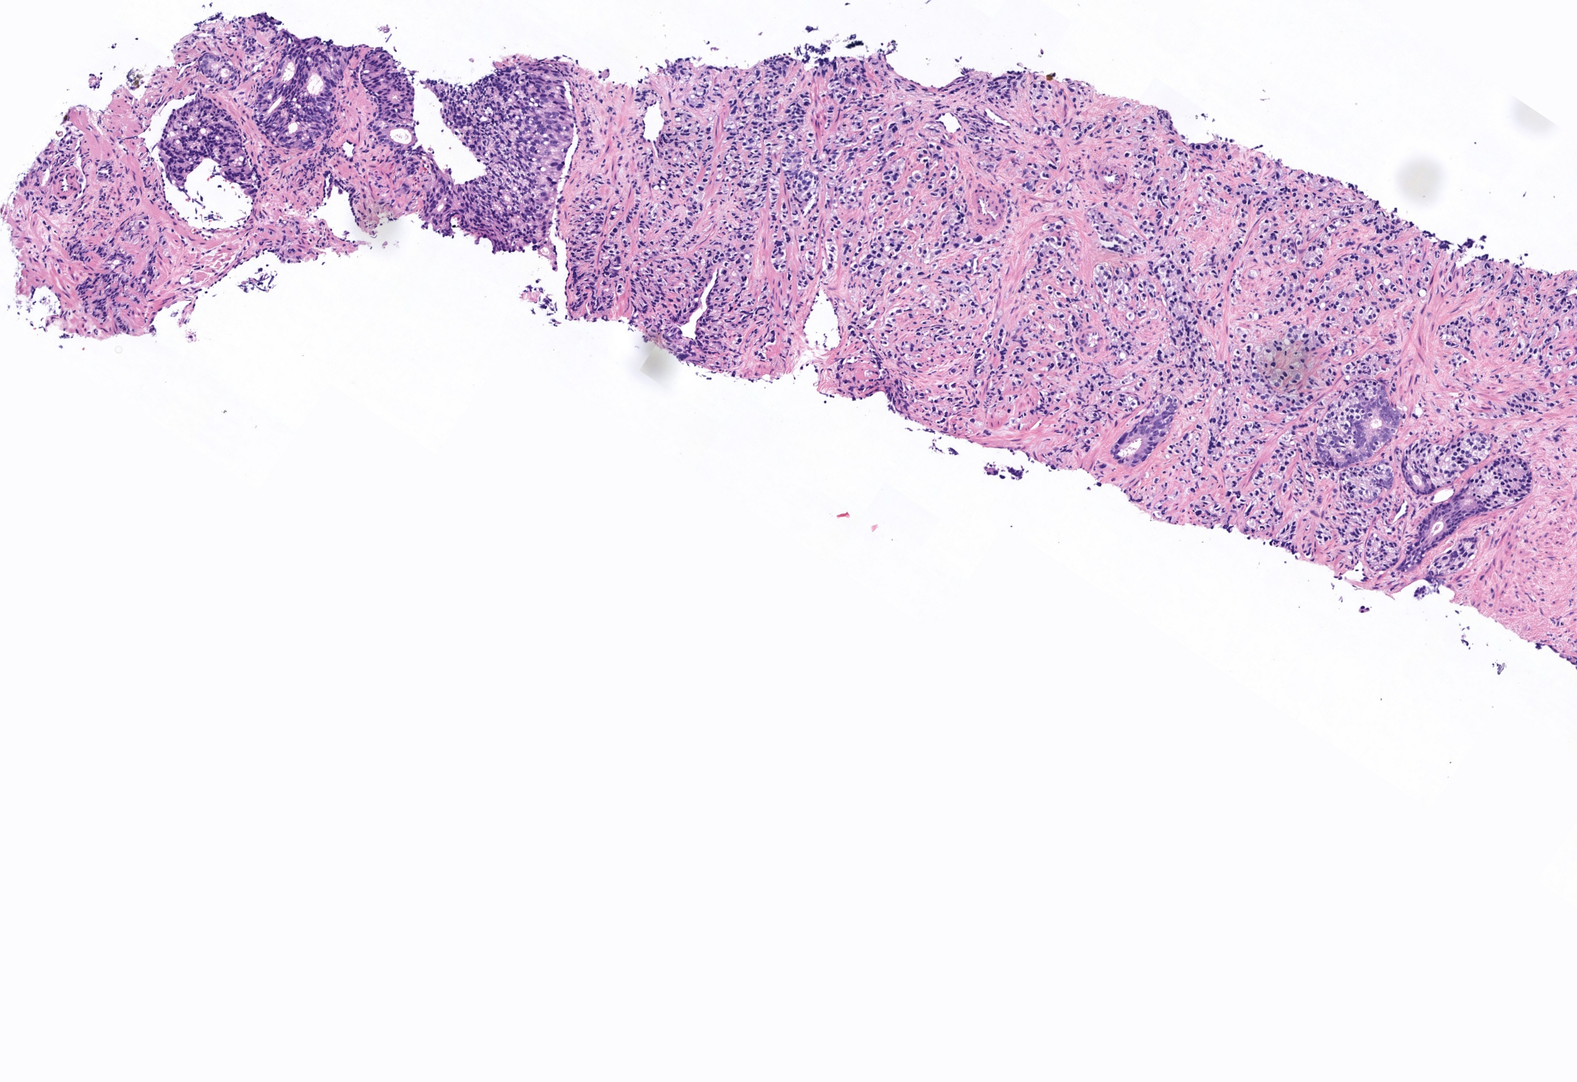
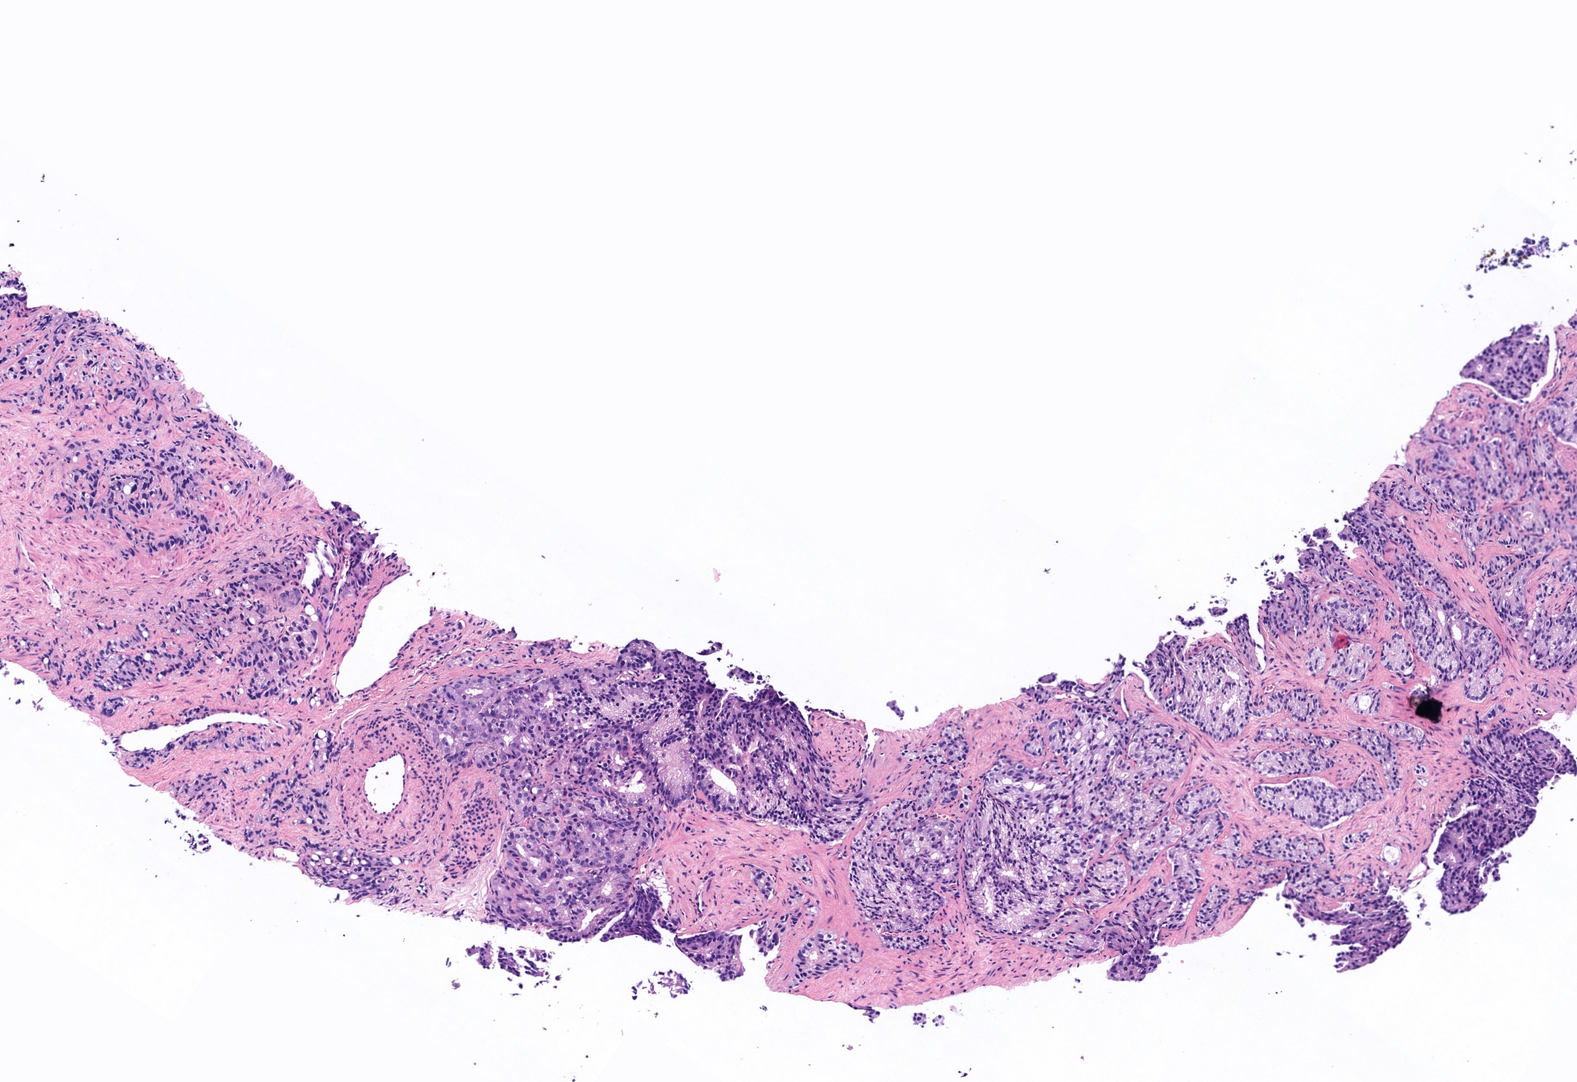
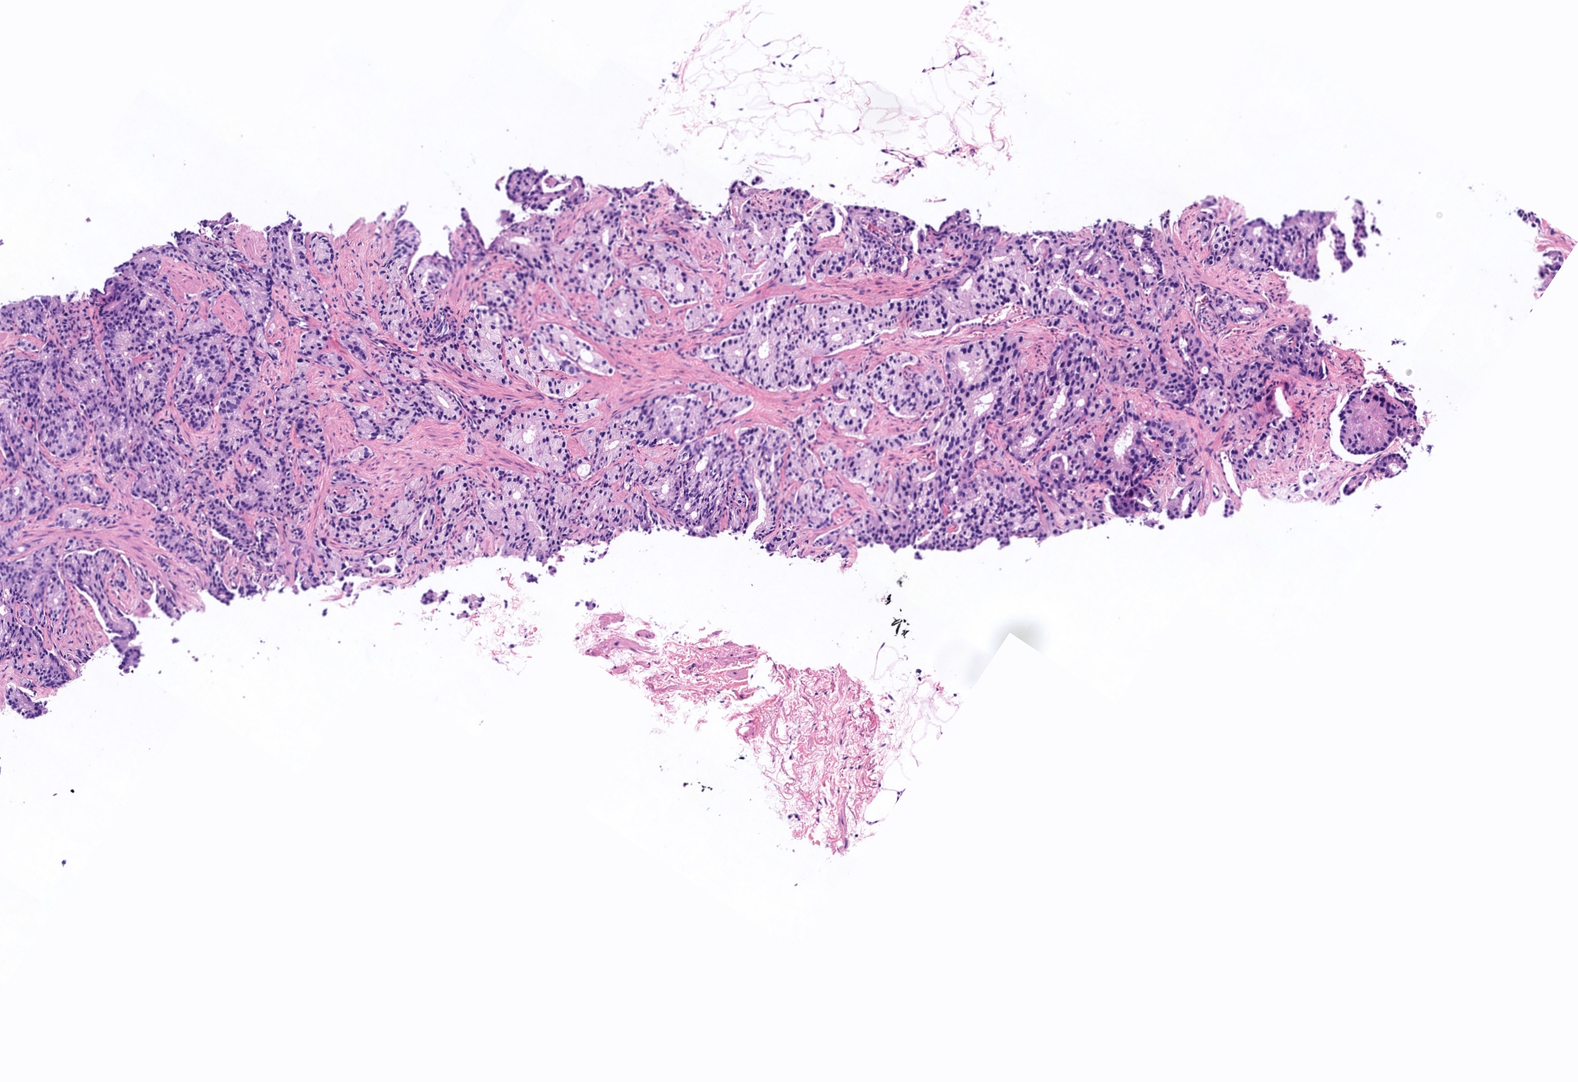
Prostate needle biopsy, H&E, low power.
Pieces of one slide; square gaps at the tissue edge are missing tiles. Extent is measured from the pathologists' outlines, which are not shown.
Adenocarcinoma of the prostate, Gleason score 4+5=9, grade group 5.
Carcinoma involves about 10% of the tissue.